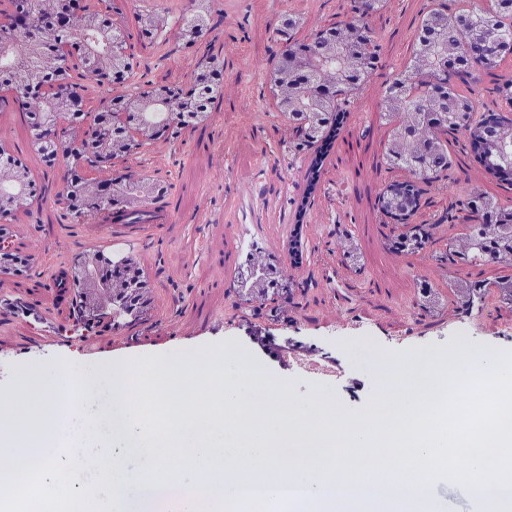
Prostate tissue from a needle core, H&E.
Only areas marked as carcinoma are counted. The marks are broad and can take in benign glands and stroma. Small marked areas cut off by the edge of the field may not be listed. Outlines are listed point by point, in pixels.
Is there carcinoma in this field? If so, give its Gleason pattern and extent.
Yes: adenocarcinoma of the prostate, Gleason pattern 4.
Pattern 4 in about 70% of the tissue.
Pattern 4:
0,0 0,281 14,289 51,284 44,333 52,343 156,332 143,245 148,221 175,211 177,191 148,159 218,123 230,50 251,52 259,40 268,127 232,192 224,243 240,316 270,311 292,283 279,222 295,200 337,240 349,280 372,280 374,254 308,185 318,137 370,98 376,130 363,211 374,248 389,261 431,253 400,296 393,332 443,323 454,281 479,283 504,321 503,335 511,335 511,202 463,186 476,113 463,82 476,77 498,112 511,114 511,0 424,0 399,30 414,0 351,0 313,29 299,8 231,22 238,0 178,0 165,10 151,0
493,121 481,128 474,147 479,158 489,168 511,178 511,118